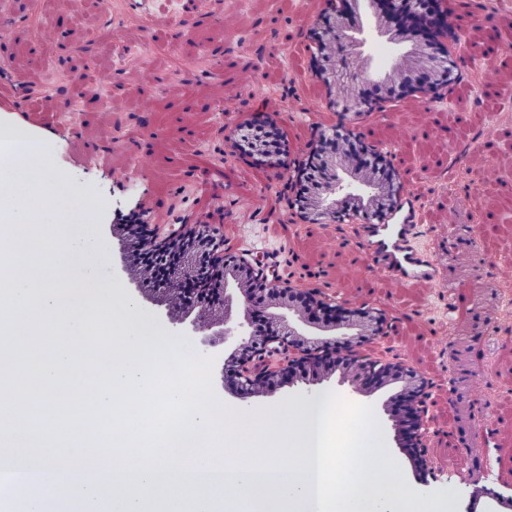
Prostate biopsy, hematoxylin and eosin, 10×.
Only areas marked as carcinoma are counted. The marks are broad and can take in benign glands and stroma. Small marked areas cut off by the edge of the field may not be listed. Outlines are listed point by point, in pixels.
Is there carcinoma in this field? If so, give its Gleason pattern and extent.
No carcinoma. Benign prostate.